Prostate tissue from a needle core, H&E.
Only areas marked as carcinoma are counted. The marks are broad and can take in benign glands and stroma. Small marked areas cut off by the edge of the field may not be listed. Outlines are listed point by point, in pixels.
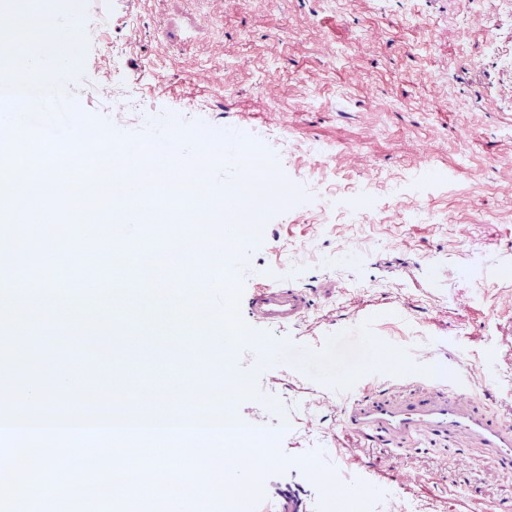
Benign prostatic tissue; no carcinoma.